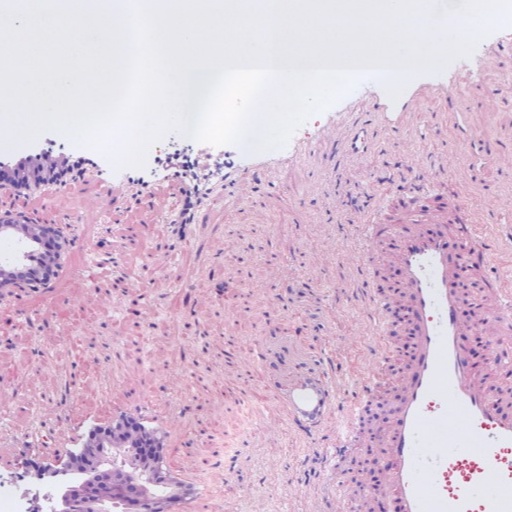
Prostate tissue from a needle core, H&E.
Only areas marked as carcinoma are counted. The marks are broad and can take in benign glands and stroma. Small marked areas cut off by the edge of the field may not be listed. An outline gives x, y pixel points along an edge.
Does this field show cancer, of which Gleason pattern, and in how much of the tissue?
Yes: adenocarcinoma, Gleason pattern 4.
Pattern 4 in about 5% of the tissue.
No cribriform glands.
Pattern 4:
204,489 165,466 161,459 167,432 164,424 141,427 121,410 111,411 84,430 77,453 63,451 53,465 20,460 9,471 11,479 22,482 89,475 83,482 63,488 62,507 54,511 154,511 193,501